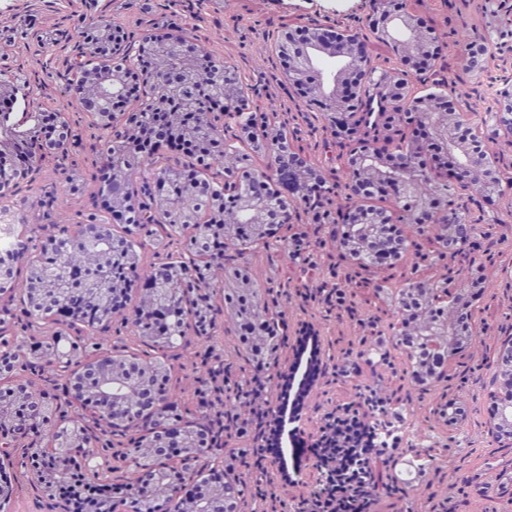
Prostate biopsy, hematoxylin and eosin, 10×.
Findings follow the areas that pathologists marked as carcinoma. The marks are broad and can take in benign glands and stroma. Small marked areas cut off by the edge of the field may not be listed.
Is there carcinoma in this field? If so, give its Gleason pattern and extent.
Yes: prostatic adenocarcinoma, Gleason pattern 4.
Pattern 4 in nearly all of the tissue.